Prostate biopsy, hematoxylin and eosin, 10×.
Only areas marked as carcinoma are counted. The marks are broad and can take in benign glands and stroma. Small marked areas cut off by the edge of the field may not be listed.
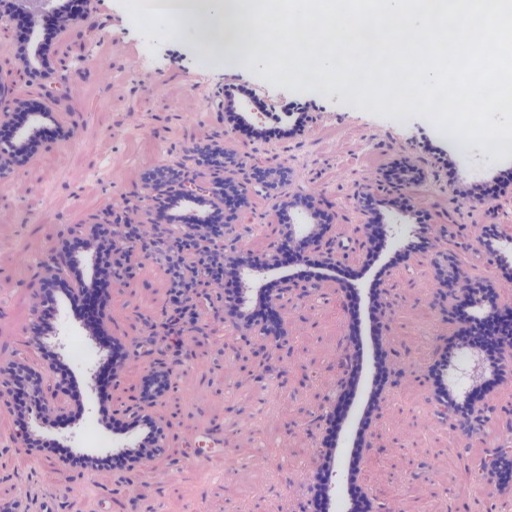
No carcinoma. Benign prostate.